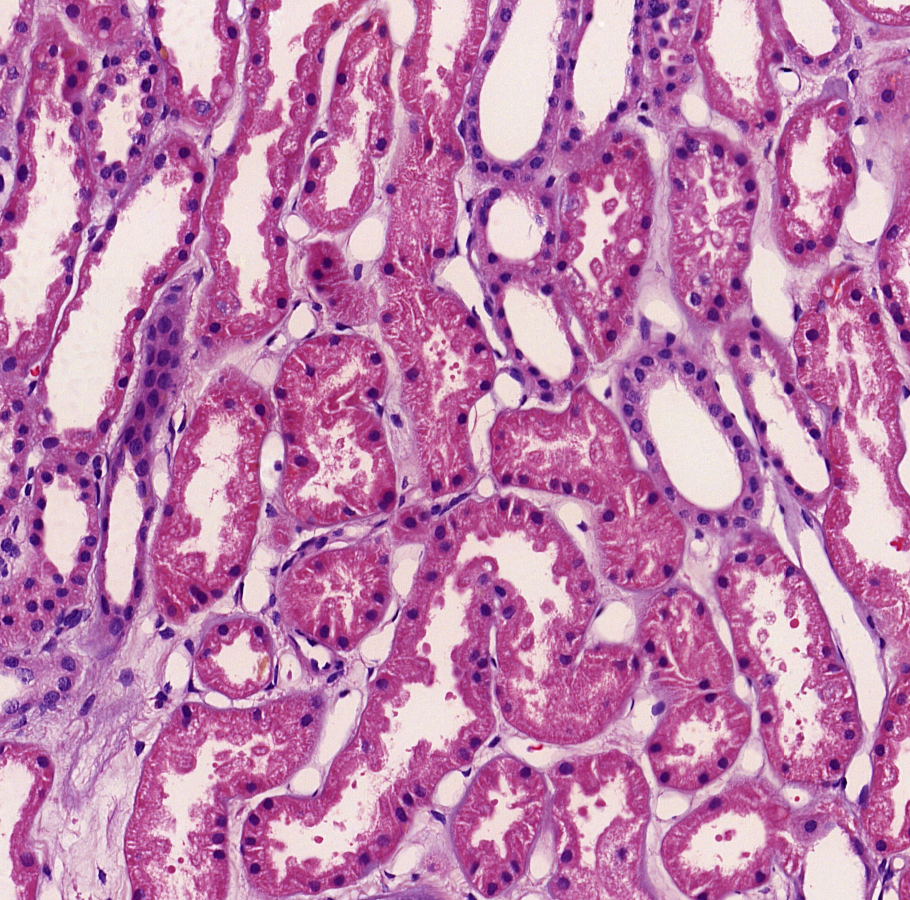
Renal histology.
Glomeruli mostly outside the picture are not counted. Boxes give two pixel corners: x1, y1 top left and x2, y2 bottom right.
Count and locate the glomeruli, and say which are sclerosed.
No glomeruli in this field.